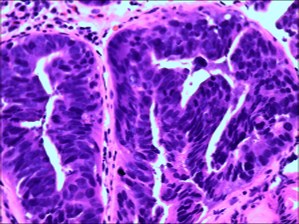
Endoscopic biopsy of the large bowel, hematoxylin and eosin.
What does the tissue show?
Colorectal adenocarcinoma.